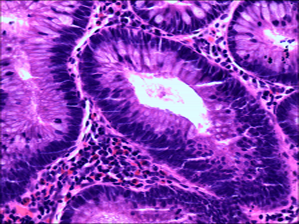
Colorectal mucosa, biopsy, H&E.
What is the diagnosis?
Low-grade dysplasia (intraepithelial neoplasia).